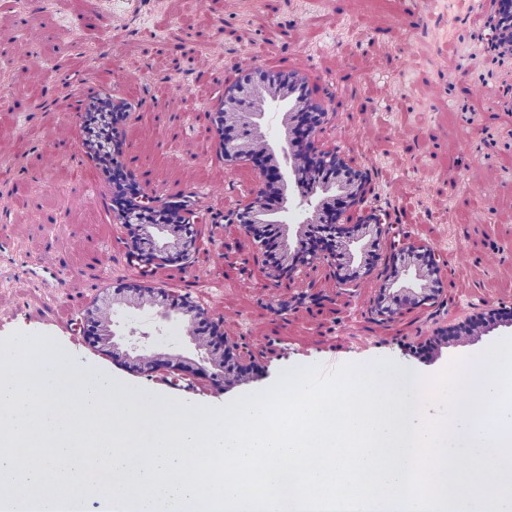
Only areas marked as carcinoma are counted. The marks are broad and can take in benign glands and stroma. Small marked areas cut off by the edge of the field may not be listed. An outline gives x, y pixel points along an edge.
H&E section of a prostate core biopsy.
No carcinoma. Benign prostate.